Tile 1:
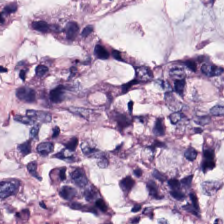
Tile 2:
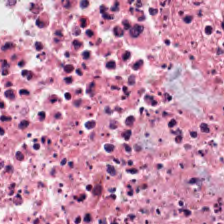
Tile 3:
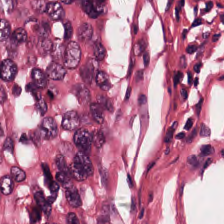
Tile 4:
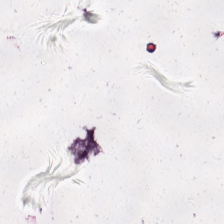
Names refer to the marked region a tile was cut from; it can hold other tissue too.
Tiles from H&E slides of gastric cancer.
Tile 1: tumor epithelium.
Tile 2: debris.
Tile 3: tumor epithelium.
Tile 4: mucus.